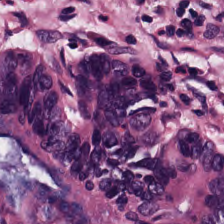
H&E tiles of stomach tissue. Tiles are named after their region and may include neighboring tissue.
Tissue class: tumor epithelium.
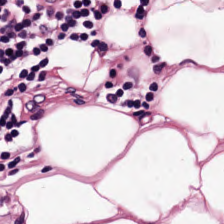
Tissue class: adipose tissue.
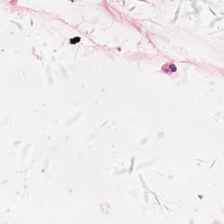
Tissue class: mucus.
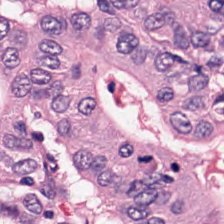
Tissue class: tumor epithelium.
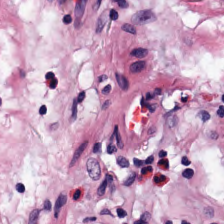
Tissue class: stroma.
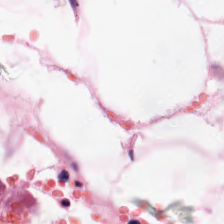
Tissue class: adipose tissue.